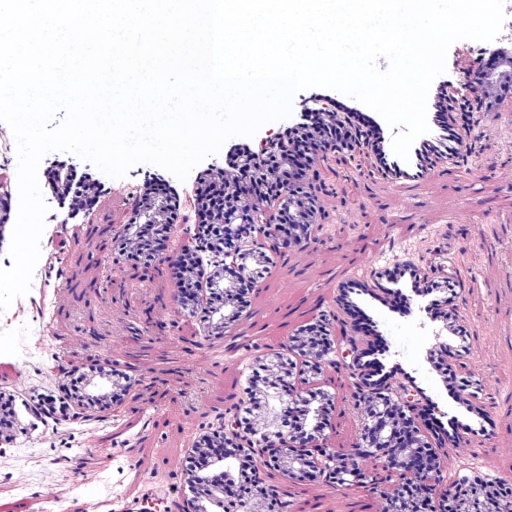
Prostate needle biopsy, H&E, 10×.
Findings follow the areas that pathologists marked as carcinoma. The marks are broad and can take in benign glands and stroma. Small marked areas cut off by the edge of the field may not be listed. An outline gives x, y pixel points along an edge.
Diagnosis: adenocarcinoma
Gleason pattern 4: about 35% of the tissue
No cribriform glands.
Pattern 4:
332,112 301,108 297,116 307,122 265,135 259,152 245,145 227,149 225,165 235,173 203,170 191,188 176,186 158,170 141,178 112,256 131,269 166,261 176,278 179,313 196,323 204,346 220,344 246,322 257,291 277,271 277,253 297,250 310,238 318,205 301,179 316,155 349,155 358,146 355,129
170,482 175,511 511,511 511,475 468,460 445,477 399,393 371,396 363,438 348,450 332,447 336,393 326,366 342,353 326,323 290,332 271,354 237,366 231,407 191,432